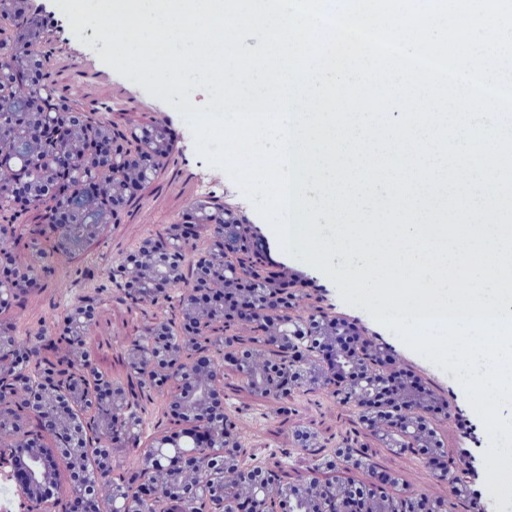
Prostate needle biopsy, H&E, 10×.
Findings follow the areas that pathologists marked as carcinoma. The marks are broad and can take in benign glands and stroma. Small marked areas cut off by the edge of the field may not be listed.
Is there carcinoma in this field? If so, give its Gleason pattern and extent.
Yes: adenocarcinoma, Gleason pattern 4.
Pattern 4 in nearly all of the tissue.
No cribriform glands.